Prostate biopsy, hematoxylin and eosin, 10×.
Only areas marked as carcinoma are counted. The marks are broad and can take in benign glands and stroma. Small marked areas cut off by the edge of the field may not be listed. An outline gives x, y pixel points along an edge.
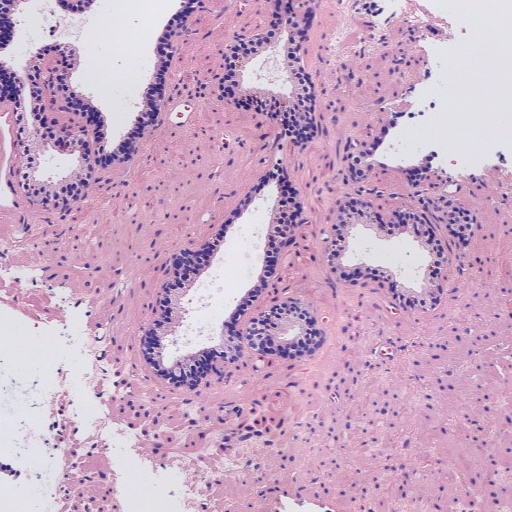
Benign prostatic tissue; no carcinoma.